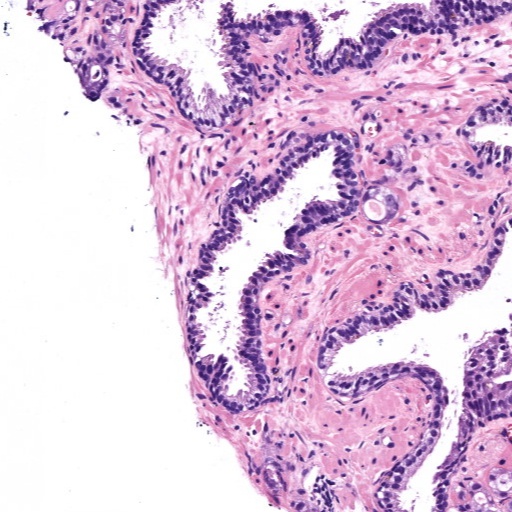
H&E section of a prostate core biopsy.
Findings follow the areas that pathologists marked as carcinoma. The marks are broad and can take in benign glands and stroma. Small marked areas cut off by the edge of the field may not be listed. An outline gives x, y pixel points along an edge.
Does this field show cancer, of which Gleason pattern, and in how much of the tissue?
Yes: adenocarcinoma, Gleason pattern 4.
Pattern 4 in under 5% of the tissue.
Pattern 4:
(75, 0) (77, 8) (86, 14) (93, 13) (99, 7) (102, 8) (99, 21) (102, 38) (113, 48) (119, 46) (130, 31) (125, 0)